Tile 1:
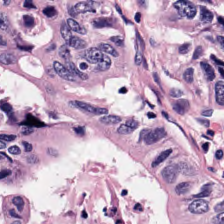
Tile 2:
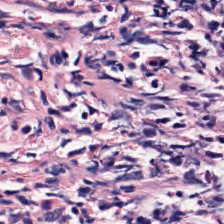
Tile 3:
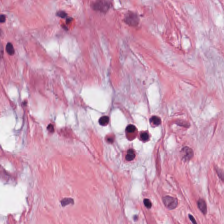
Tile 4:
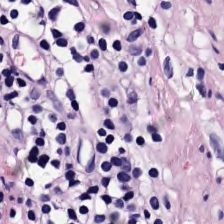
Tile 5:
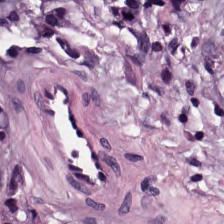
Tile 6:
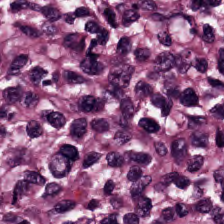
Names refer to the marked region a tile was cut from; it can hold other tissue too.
H&E tiles of stomach tissue.
Tile 1: tumor epithelium.
Tile 2: stroma.
Tile 3: stroma.
Tile 4: lymphocyte aggregate.
Tile 5: stroma.
Tile 6: tumor epithelium.